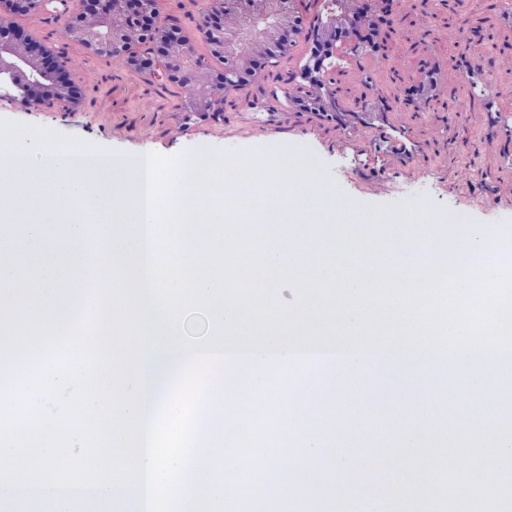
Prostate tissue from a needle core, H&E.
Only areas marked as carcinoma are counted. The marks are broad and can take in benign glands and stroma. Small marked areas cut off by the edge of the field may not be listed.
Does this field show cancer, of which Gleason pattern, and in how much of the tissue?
Yes: adenocarcinoma of the prostate, Gleason pattern 4.
Pattern 4 in about 50% of the tissue.